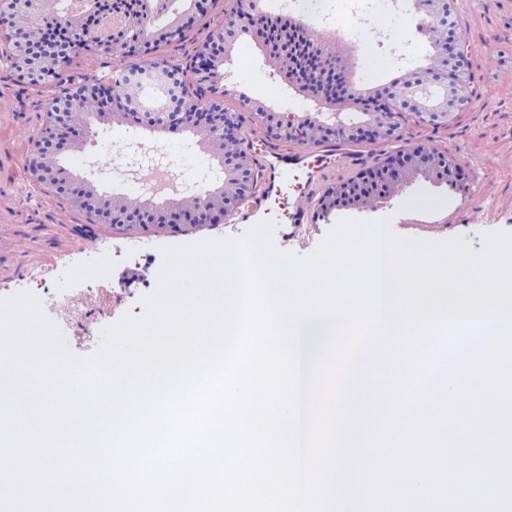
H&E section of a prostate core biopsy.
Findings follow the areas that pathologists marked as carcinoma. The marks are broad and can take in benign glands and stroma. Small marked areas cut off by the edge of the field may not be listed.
Diagnosis: adenocarcinoma of the prostate
Gleason pattern 4: about 75% of the tissue
There is a cribriform component.